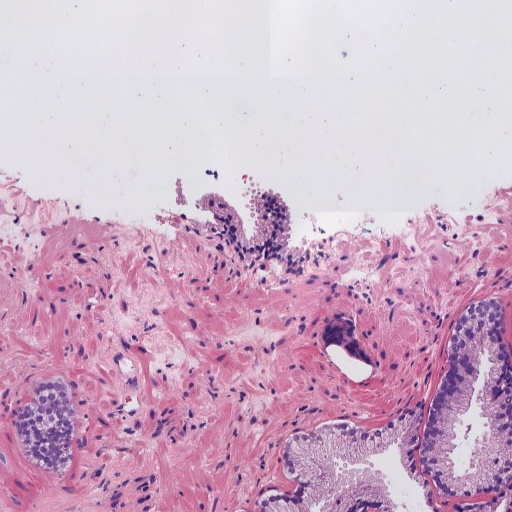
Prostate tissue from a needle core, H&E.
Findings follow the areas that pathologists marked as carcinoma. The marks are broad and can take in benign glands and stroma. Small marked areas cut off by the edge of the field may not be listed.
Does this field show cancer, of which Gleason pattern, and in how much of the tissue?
Yes: prostatic adenocarcinoma, Gleason pattern 3.
Pattern 3 in about 10% of the tissue.